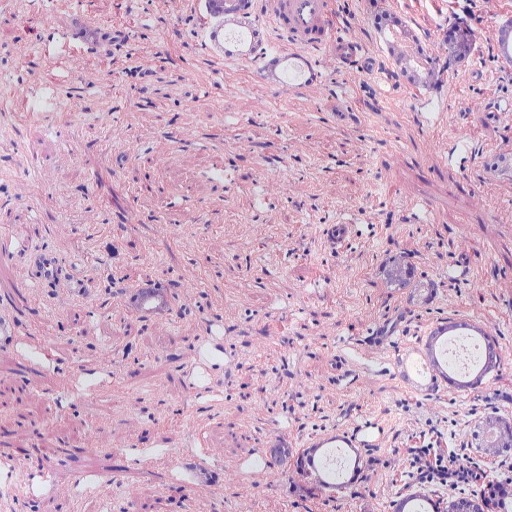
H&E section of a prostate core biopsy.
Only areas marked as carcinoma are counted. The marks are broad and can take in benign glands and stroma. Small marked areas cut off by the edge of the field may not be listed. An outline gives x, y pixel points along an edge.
Adenocarcinoma of the prostate, Gleason pattern 3 in about 25% and pattern 5 in under 5% of the tissue.
Pattern 3:
64,34 75,47 96,60 127,51 138,40 140,34 169,31 191,20 196,21 200,44 207,55 214,58 236,58 242,61 265,63 271,68 280,90 284,92 307,90 309,87 323,90 320,107 338,128 347,133 359,129 358,111 374,122 389,119 387,110 380,102 381,95 391,101 406,87 429,93 474,52 475,54 480,51 494,51 507,71 511,73 511,17 499,24 473,51 468,49 479,28 479,20 471,13 457,13 440,28 434,41 429,43 415,16 385,2 376,5 369,19 370,32 374,40 375,75 360,82 362,96 359,104 342,96 336,88 325,82 328,80 324,80 320,73 327,68 317,70 315,67 317,60 314,56 295,58 284,49 267,50 262,53 261,49 271,41 271,27 265,17 245,12 246,4 250,0 192,0 191,8 181,18 170,23 144,26 137,33 122,38 112,38 105,34 101,24 88,13 88,0 70,0 69,15 63,16
496,328 474,312 430,315 445,301 441,273 412,244 383,240 373,284 377,316 348,338 345,351 383,392 416,401 423,440 415,447 392,445 380,419 357,418 295,448 291,432 280,428 265,435 264,453 277,471 269,482 182,460 170,464 170,482 199,511 511,511 509,480 480,483 481,472 511,463 511,411 501,400
Pattern 5:
174,301 162,292 161,282 152,274 112,277 121,250 109,239 100,242 94,254 80,262 54,254 33,254 25,261 25,269 40,289 45,306 69,314 68,319 56,319 50,328 42,330 42,337 103,350 105,333 121,344 122,351 130,351 168,311 169,316